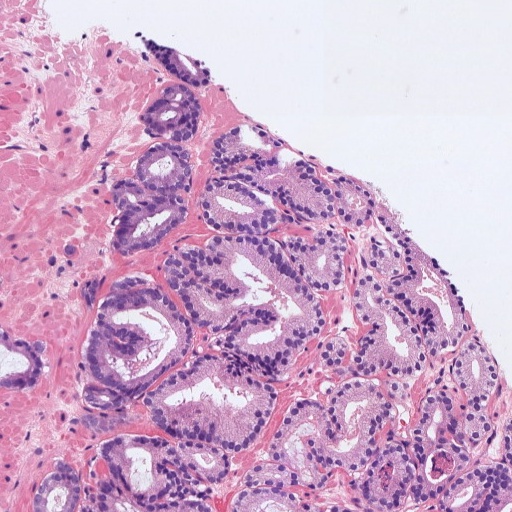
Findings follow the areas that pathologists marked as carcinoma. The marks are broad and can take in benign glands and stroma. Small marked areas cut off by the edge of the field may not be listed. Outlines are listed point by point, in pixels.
H&E section of a prostate core biopsy.
Diagnosis: prostatic adenocarcinoma
Gleason pattern 3: about 75% of the tissue
Pattern 3:
0,329 0,353 7,353 20,358 19,368 0,370 0,390 31,382 38,369 39,342 36,339 28,338 27,336 15,336
144,43 90,366 34,511 511,511 511,372 447,269 207,64